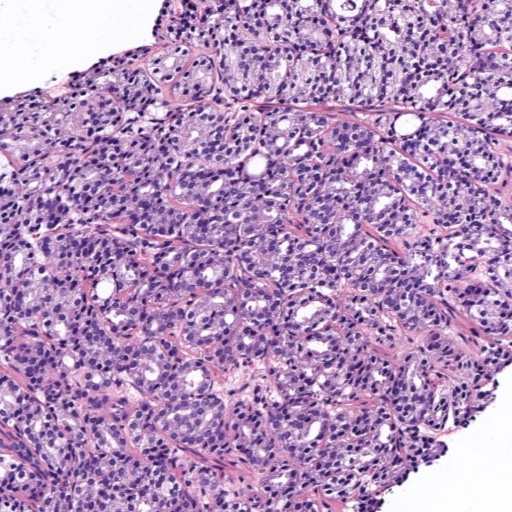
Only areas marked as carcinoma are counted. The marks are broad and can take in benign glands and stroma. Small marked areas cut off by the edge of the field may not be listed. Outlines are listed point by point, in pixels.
Prostate tissue from a needle core, H&E.
Adenocarcinoma, Gleason pattern 4 in nearly all of the tissue.
Pattern 4:
511,0 176,0 123,64 0,106 0,511 350,511 511,363